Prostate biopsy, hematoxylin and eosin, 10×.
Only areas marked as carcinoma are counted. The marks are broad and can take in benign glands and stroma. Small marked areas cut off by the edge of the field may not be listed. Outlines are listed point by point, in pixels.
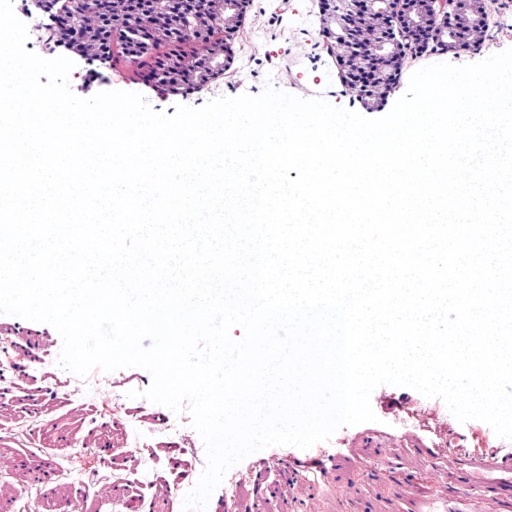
Prostatic adenocarcinoma, Gleason pattern 4 in about 30% of the tissue.
No cribriform glands.
Pattern 4:
47,15 68,52 95,73 184,94 219,73 240,0 47,0
311,41 332,64 345,104 380,114 406,69 456,47 493,18 500,0 318,0 311,7